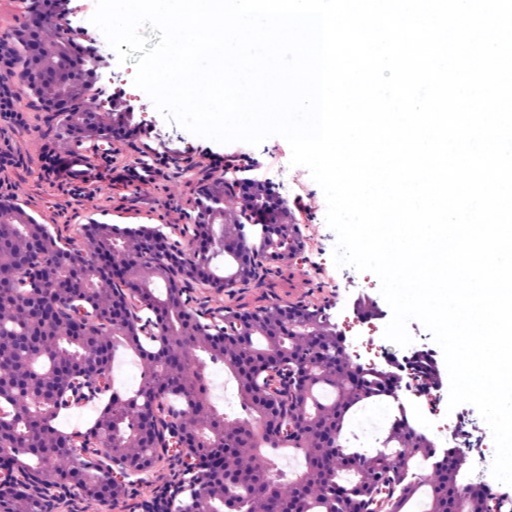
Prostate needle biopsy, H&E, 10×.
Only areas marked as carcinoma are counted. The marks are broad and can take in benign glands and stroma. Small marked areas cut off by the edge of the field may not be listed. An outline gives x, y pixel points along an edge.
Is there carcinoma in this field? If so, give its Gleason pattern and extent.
Yes: prostatic adenocarcinoma, Gleason pattern 4.
Pattern 4 in about 30% of the tissue.
Cribriform glands are present.
Pattern 4:
0,203 0,511 118,507 166,455 180,261 162,234 85,226 71,261 38,215